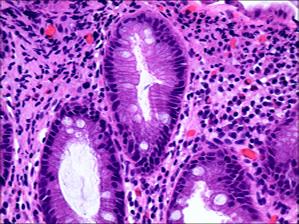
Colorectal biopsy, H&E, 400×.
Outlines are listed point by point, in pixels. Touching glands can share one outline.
The tissue shows benign colorectal glands without dysplasia.
Crypts:
58,105 39,171 43,220 123,223 121,162 106,123 84,99
141,14 109,32 104,60 124,142 136,166 147,171 159,162 176,122 186,67 178,36
238,163 221,150 199,157 175,187 167,223 250,223 256,212